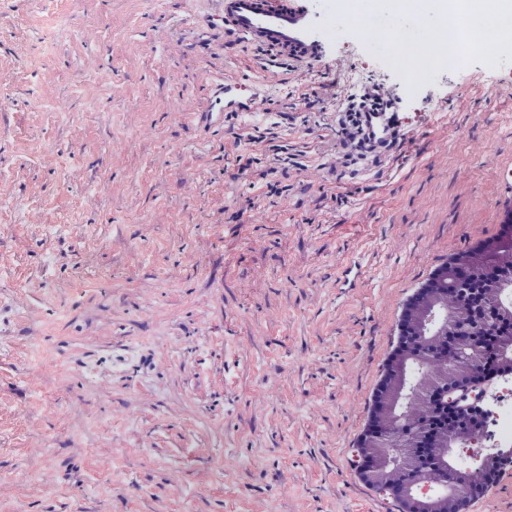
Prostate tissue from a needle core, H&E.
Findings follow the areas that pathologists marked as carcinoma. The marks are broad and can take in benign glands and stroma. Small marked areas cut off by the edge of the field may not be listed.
Diagnosis: adenocarcinoma
Gleason pattern 4: about 10% of the tissue
No cribriform glands.